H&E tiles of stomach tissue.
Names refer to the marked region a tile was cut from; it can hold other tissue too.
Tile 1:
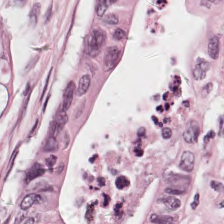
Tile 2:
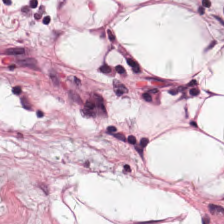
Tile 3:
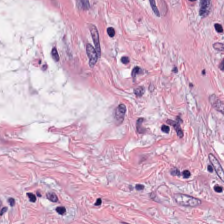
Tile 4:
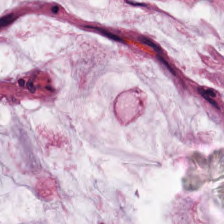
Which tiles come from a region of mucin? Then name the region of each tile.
Tile 4.
Tile 1: tumor epithelium.
Tile 2: adipose tissue.
Tile 3: stroma.
Tile 4: mucin.